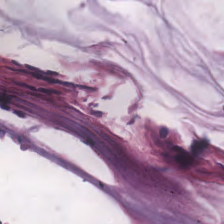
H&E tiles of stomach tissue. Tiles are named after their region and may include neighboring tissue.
Region of mucin.
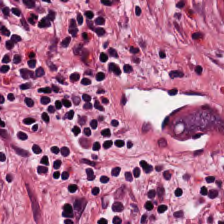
Region of lymphocyte aggregate.
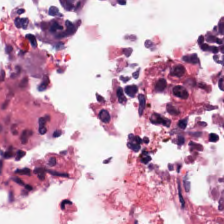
Region of debris.
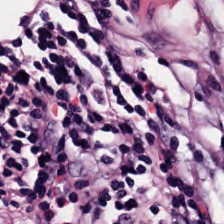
Region of lymphocyte aggregate.